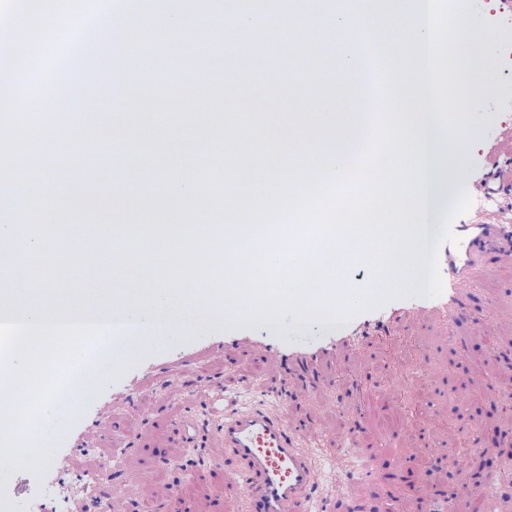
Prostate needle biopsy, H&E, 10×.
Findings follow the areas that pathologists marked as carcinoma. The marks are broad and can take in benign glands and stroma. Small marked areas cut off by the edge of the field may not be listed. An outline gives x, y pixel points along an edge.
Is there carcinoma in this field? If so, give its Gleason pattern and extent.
No carcinoma. Benign prostate.